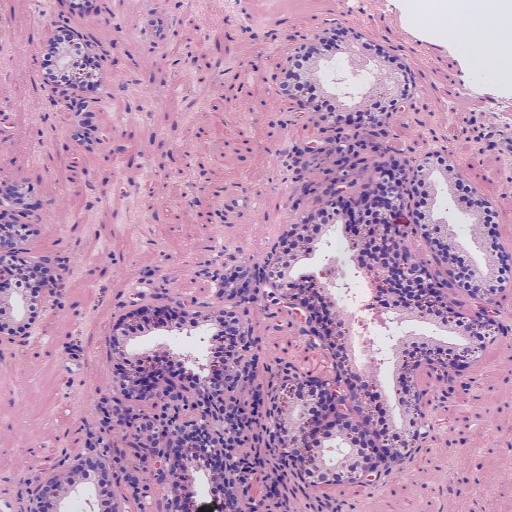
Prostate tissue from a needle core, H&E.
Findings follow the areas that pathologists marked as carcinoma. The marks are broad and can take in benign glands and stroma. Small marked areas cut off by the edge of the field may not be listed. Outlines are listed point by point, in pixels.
Benign prostatic tissue; no carcinoma.